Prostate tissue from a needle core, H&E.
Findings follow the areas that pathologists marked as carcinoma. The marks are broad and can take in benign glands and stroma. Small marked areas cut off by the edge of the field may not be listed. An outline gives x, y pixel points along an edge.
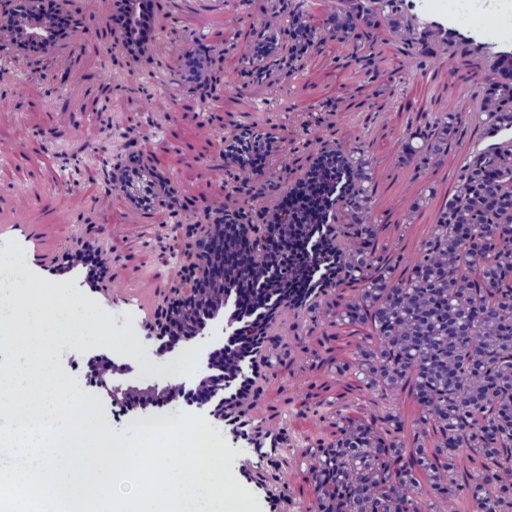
Prostatic adenocarcinoma, Gleason pattern 5 in about 25% of the tissue.
Pattern 5:
459,111 448,118 423,165 387,196 370,151 358,155 356,240 362,259 336,299 324,336 338,342 370,333 376,339 376,412 323,448 312,475 319,511 511,511 511,289 501,282 511,271 511,150 468,169 428,262 379,306 409,237 435,208 436,182 459,155